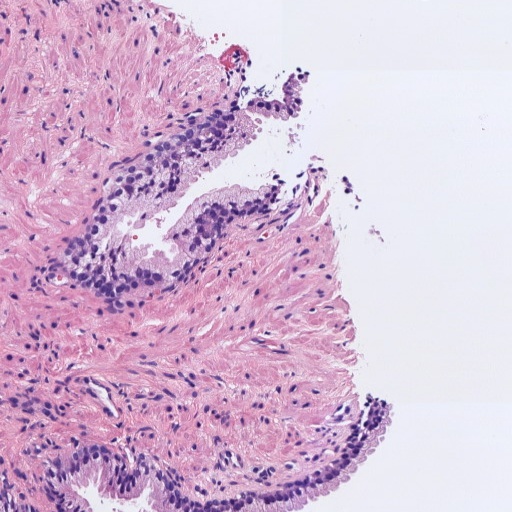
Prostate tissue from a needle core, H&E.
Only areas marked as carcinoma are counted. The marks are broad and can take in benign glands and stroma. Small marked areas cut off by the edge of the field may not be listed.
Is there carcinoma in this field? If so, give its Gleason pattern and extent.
Benign prostatic tissue; no carcinoma.